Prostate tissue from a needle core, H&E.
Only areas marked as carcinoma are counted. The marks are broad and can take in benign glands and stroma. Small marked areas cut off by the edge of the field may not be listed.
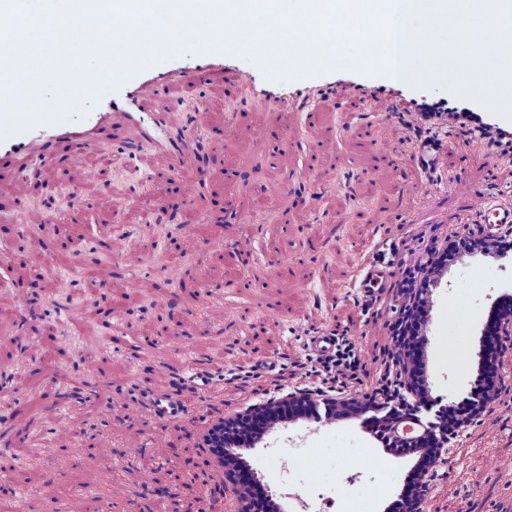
No carcinoma. Benign prostate.